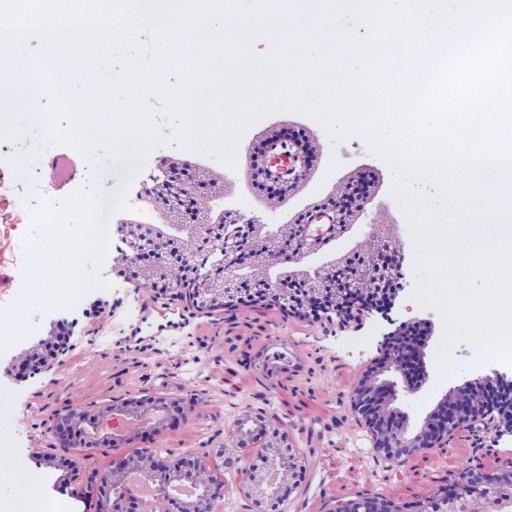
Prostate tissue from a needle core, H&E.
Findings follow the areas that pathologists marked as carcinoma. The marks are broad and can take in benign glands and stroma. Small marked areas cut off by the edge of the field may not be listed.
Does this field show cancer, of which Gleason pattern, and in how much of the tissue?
Yes: prostatic adenocarcinoma, Gleason pattern 3.
Pattern 3 in about 20% of the tissue.